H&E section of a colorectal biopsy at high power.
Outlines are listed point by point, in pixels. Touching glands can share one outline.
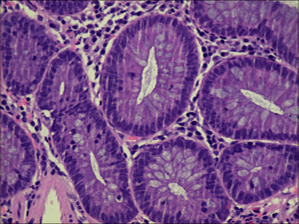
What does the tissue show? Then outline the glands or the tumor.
Low-grade intraepithelial neoplasia.
Glands:
13,11 0,18 0,60 4,82 23,95 34,88 57,48 43,25
0,112 0,197 5,197 25,186 35,170 36,160 30,140 11,118
36,0 40,5 57,14 80,11 91,0
63,51 37,92 38,105 54,119 54,142 86,211 101,223 129,223 137,210 126,188 125,154 91,105 80,59
176,19 143,17 117,36 105,60 104,111 124,133 152,134 187,109 197,70 195,43
141,146 134,161 133,185 149,218 161,223 222,223 228,214 227,197 205,148 180,136
191,0 191,14 203,27 231,37 264,36 298,67 298,0
205,74 198,106 224,136 298,139 298,75 257,56 235,56
223,151 224,181 238,203 269,196 293,182 298,171 298,148 236,143